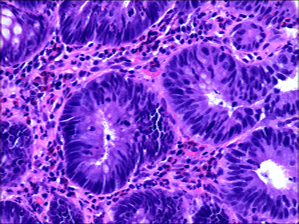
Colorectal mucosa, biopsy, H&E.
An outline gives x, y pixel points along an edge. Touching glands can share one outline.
This is low-grade intraepithelial neoplasia.
Glands:
53,0 0,0 0,65 20,62 34,51 43,18 54,6
0,121 0,185 4,185 24,167 30,135 24,125 10,126
0,201 0,223 37,223 17,203
50,202 48,211 49,223 83,223 81,210 75,207 65,197 56,195
63,41 83,42 91,34 103,43 130,41 157,19 166,0 64,0
116,71 73,93 60,118 66,173 96,192 121,187 145,160 165,152 172,139 153,95
185,219 171,198 153,189 133,193 120,200 113,208 113,219 108,223 185,223
298,40 288,41 288,50 267,72 253,65 237,71 229,54 189,46 173,57 163,73 164,85 178,105 176,113 183,115 194,133 204,131 204,138 215,142 264,116 265,109 277,115 294,113 298,109
193,216 194,223 228,223 227,216 223,210 214,204 203,205
224,0 227,2 250,4 262,14 271,14 279,21 283,20 288,27 298,24 298,2 296,0
259,129 249,142 225,155 235,186 227,198 237,201 240,208 252,203 253,210 269,211 273,217 297,213 298,135 291,130
237,25 234,28 234,46 245,51 256,49 263,37 261,28 253,24